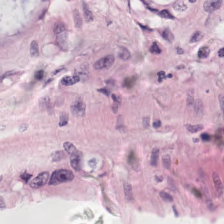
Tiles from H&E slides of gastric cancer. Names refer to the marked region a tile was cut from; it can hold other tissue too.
Region of stroma.